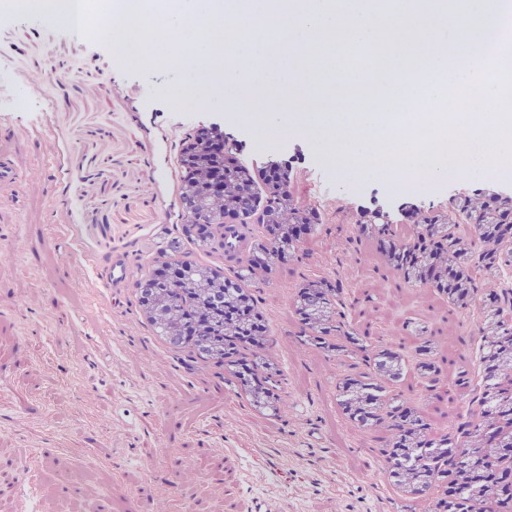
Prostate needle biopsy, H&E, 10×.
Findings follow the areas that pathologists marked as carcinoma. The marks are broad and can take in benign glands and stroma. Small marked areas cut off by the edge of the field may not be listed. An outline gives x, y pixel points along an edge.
Adenocarcinoma, Gleason pattern 4 in about 50% of the tissue.
No cribriform glands.
Pattern 4:
(186, 129) (177, 226) (133, 266) (142, 331) (298, 445) (314, 441) (304, 381) (319, 368) (409, 511) (511, 511) (511, 201) (378, 229)